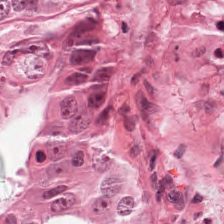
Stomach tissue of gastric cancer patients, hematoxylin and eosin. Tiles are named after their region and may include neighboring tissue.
Tumor epithelium.
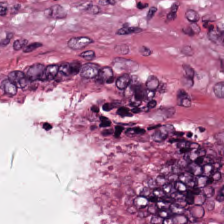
Tumor epithelium.
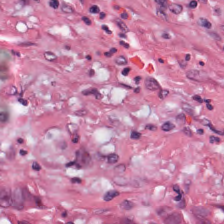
Stroma.
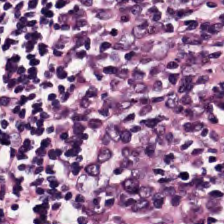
Lymphocyte aggregate.
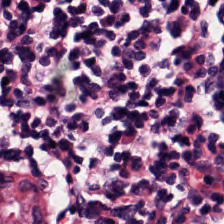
Lymphocyte aggregate.
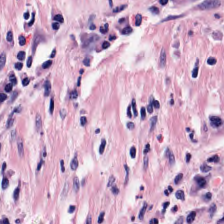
Stroma.